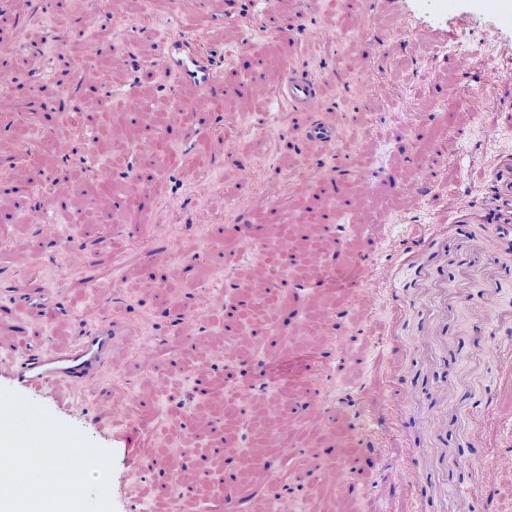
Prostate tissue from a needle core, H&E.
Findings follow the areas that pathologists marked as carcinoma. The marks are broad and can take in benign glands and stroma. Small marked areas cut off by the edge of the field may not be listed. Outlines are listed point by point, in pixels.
No carcinoma. Benign prostate.